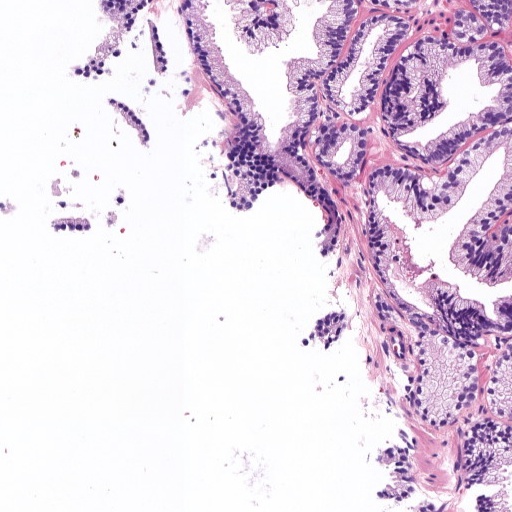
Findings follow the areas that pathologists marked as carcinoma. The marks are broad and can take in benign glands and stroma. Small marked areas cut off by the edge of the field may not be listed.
Prostate needle biopsy, H&E, 10×.
Diagnosis: adenocarcinoma of the prostate
Gleason pattern 3: nearly all of the tissue